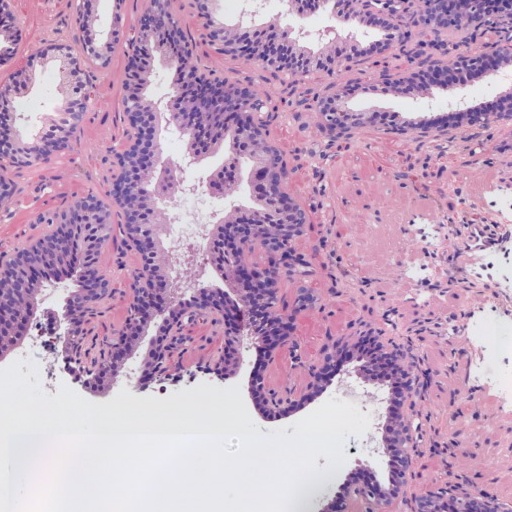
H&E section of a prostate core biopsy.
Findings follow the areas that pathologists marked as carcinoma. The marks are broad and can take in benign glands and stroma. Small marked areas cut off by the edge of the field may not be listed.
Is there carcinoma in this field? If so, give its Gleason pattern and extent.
Benign prostatic tissue; no carcinoma.